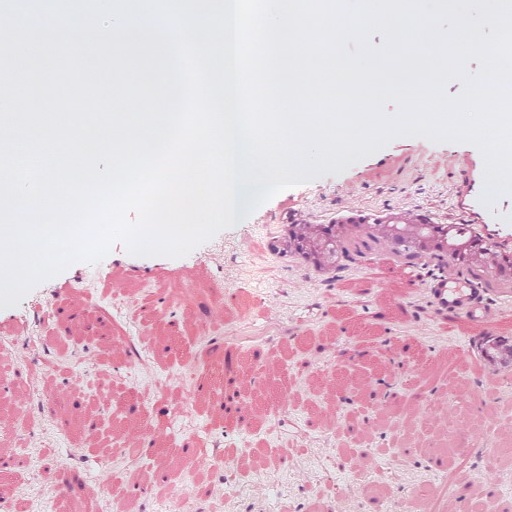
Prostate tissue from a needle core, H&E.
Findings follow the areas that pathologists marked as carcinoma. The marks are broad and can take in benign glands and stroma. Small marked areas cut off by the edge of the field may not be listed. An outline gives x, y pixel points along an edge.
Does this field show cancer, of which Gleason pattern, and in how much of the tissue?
Yes: prostatic adenocarcinoma, Gleason pattern 4.
Pattern 4 in about 5% of the tissue.
Cribriform pattern: absent.
Pattern 4:
(267, 247) (271, 257) (297, 259) (311, 271) (329, 274) (339, 267) (340, 238) (348, 233) (363, 233) (415, 249) (435, 251) (465, 262) (501, 282) (511, 280) (511, 245) (464, 224) (436, 220) (410, 210) (380, 214) (352, 209) (309, 215) (299, 205) (290, 205) (280, 214) (284, 232) (274, 236)